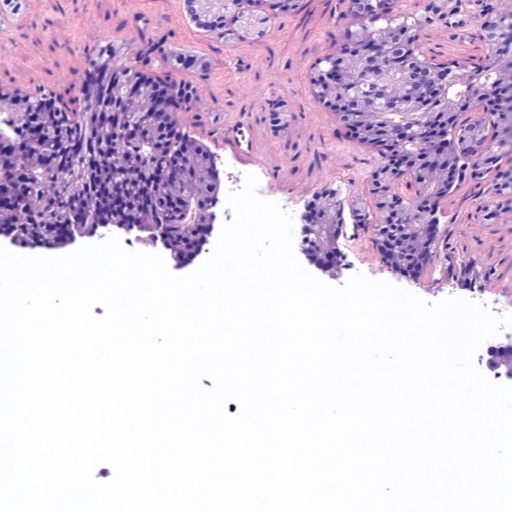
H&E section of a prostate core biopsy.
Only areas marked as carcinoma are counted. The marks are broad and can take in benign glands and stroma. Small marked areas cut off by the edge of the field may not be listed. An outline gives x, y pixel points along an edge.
Adenocarcinoma, Gleason pattern 4 in under 5% of the tissue.
Pattern 4:
181,14 193,35 207,36 212,47 225,51 265,36 268,16 283,19 295,15 310,0 182,0